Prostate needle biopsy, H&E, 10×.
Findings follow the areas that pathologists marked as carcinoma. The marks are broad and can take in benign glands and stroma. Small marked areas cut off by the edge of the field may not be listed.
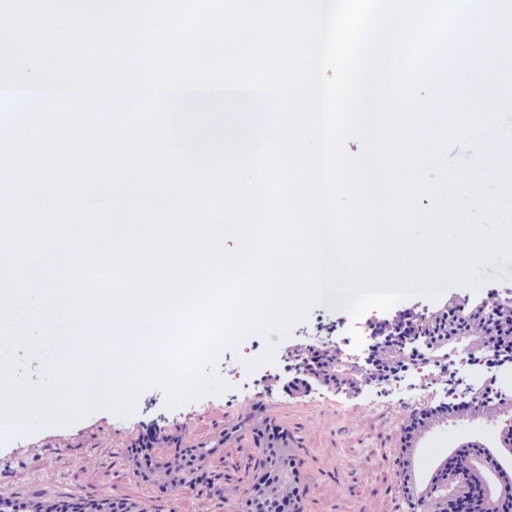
Diagnosis: prostatic adenocarcinoma
Gleason pattern 4: about 45% of the tissue
Cribriform glands are present.